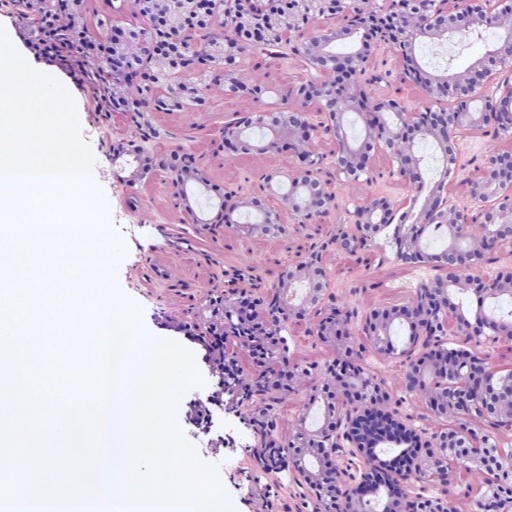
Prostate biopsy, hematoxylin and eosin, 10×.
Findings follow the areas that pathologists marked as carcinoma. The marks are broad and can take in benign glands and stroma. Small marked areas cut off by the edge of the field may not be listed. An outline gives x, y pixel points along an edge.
Diagnosis: prostatic adenocarcinoma
Gleason pattern 4: about 35% of the tissue
No cribriform glands.
Pattern 4:
0,19 68,80 96,125 135,134 253,99 280,81 298,43 349,11 385,4 436,17 490,0 0,0
511,67 453,118 452,139 479,150 432,223 432,285 449,326 416,369 431,410 432,486 405,511 511,511